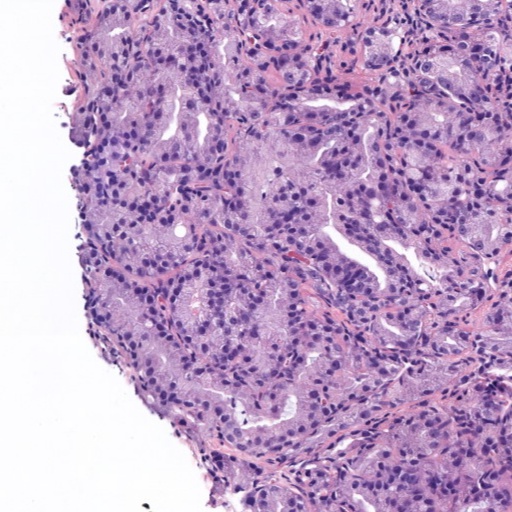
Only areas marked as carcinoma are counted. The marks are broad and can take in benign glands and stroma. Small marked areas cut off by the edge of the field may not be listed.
H&E section of a prostate core biopsy.
Adenocarcinoma of the prostate, Gleason pattern 4 in nearly all of the tissue.
Cribriform pattern: absent.